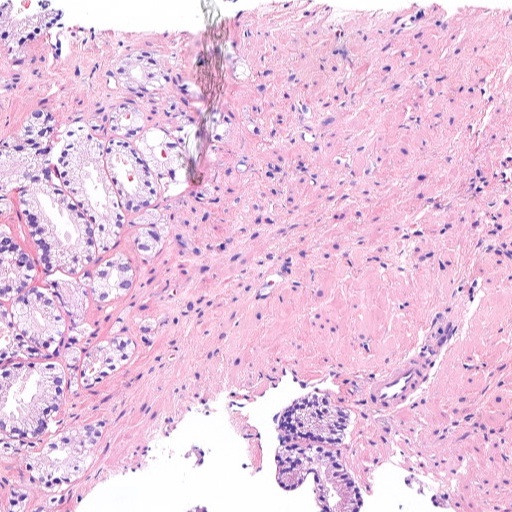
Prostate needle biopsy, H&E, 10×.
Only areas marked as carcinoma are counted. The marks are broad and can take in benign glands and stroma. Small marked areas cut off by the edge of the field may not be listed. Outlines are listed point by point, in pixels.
Adenocarcinoma of the prostate, Gleason pattern 3 in about 25% of the tissue.
Pattern 3:
156,47 128,56 113,75 117,102 86,121 42,106 8,146 0,137 0,482 37,500 64,491 98,447 105,392 129,367 137,299 167,253 172,214 202,185 198,152 167,115 174,56